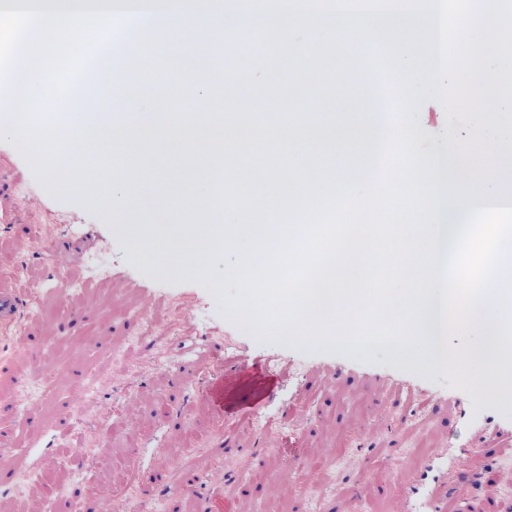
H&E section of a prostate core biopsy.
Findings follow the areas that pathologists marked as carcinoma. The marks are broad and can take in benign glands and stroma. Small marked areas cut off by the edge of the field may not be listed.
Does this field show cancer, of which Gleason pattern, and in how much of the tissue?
No carcinoma. Benign prostate.